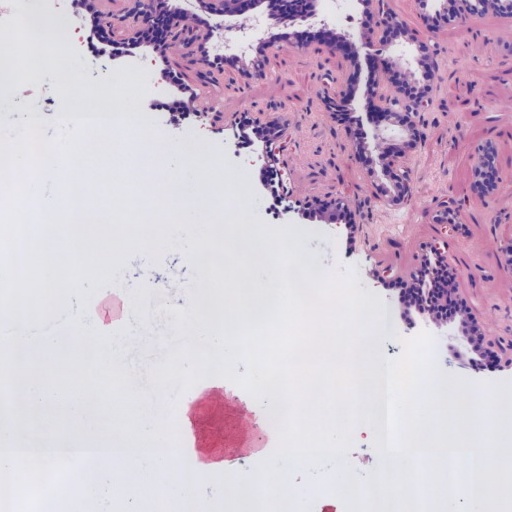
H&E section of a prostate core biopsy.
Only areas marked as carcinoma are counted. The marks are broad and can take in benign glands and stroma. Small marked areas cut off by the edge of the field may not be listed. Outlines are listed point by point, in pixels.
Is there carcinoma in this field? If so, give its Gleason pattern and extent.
No carcinoma. Benign prostate.